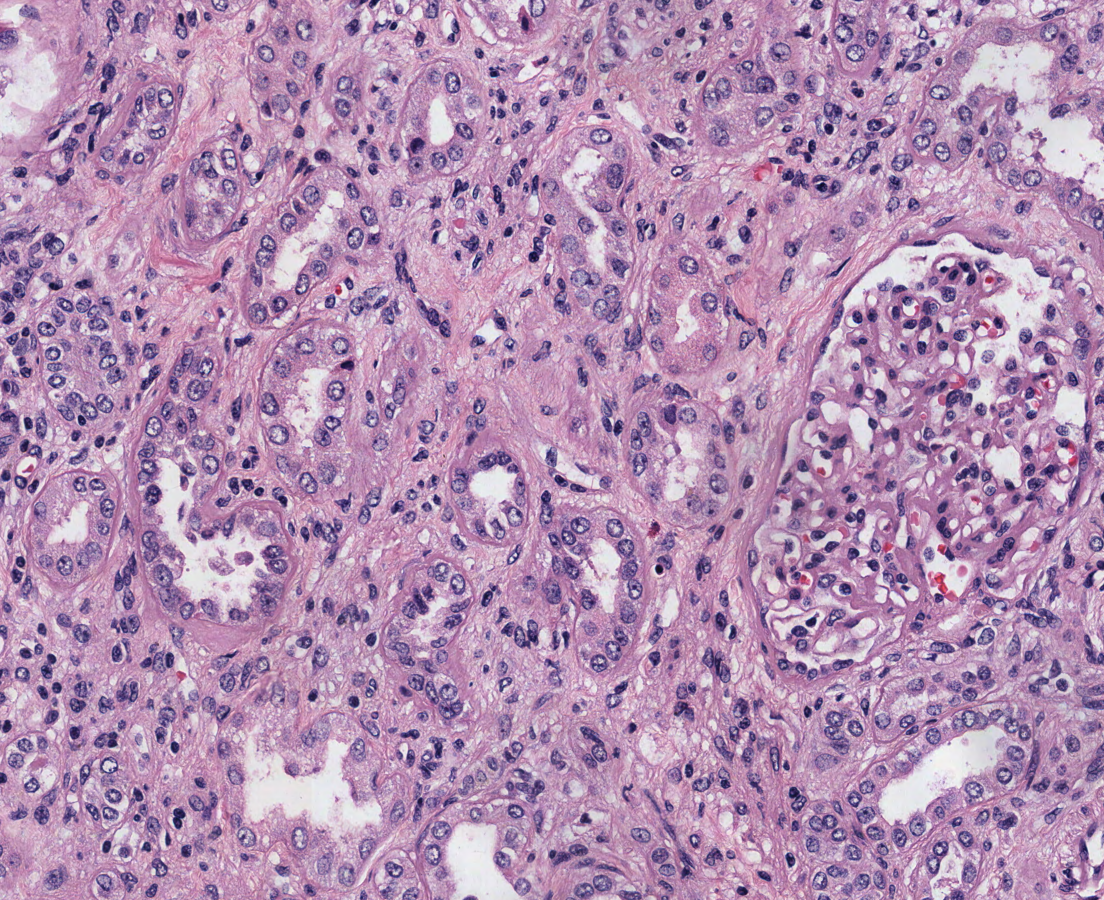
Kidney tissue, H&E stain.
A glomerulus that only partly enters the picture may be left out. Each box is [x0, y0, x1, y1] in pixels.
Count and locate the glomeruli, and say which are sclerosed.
One non-sclerosed glomerulus.
Non-sclerosed:
- [737, 227, 1094, 686]